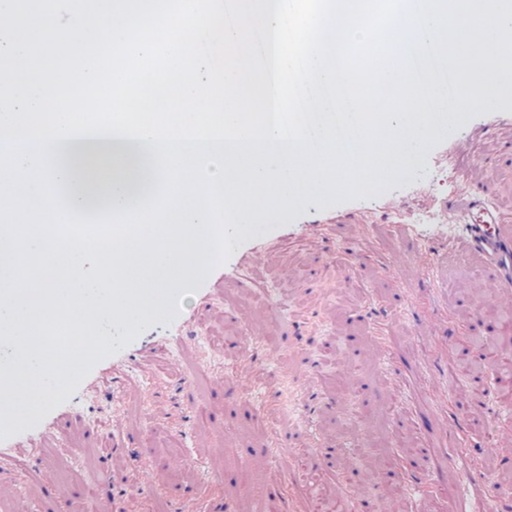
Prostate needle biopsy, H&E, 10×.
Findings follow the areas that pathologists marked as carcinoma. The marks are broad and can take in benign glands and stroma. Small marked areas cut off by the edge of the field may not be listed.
No carcinoma. Benign prostate.